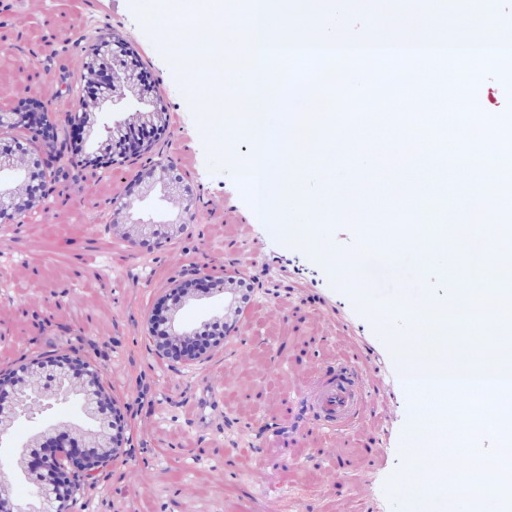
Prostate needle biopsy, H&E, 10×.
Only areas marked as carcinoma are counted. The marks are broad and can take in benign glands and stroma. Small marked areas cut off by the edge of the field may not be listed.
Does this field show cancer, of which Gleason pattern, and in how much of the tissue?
No carcinoma. Benign prostate.